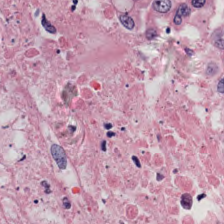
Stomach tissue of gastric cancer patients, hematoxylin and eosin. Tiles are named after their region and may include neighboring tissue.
Debris.
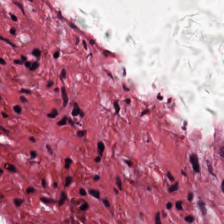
Stroma.